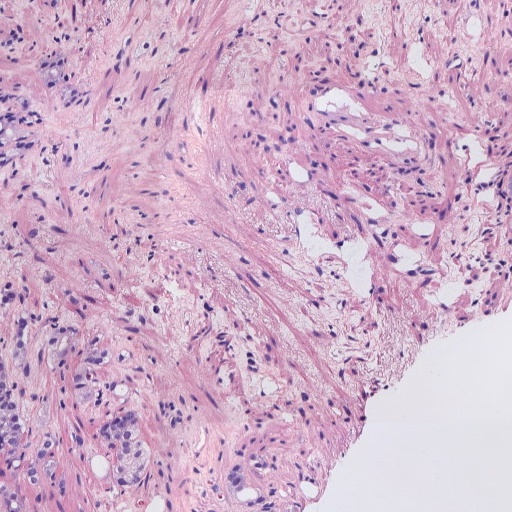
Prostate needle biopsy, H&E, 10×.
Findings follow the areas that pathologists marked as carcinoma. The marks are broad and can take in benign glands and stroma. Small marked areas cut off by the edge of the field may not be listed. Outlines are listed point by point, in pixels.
Adenocarcinoma, Gleason pattern 4 in about 10% of the tissue.
Pattern 4:
20,313 7,335 5,356 1,349 0,511 40,511 41,495 44,511 44,495 35,491 41,480 46,490 47,486 49,490 55,486 62,494 69,494 70,479 64,474 61,462 63,443 67,444 68,454 77,462 89,458 93,446 91,434 78,425 65,424 61,432 57,429 54,400 47,393 40,393 31,373 31,354 36,352 50,356 54,374 74,373 71,389 82,415 93,410 99,416 98,447 115,469 121,487 137,484 145,476 147,455 151,450 146,426 138,411 121,410 131,400 128,393 130,378 124,373 116,376 117,369 113,373 115,379 111,380 109,371 112,366 125,365 132,356 133,347 126,347 124,343 100,346 101,326 84,328 79,321 71,321 64,313 50,320 44,319 35,326 34,313
63,46 53,47 31,65 30,82 16,83 0,91 0,173 23,161 38,147 38,139 32,134 46,121 40,106 55,105 72,114 82,112 90,104 91,89 70,69 68,51
233,462 227,469 224,479 226,493 247,511 276,511 277,504 275,502 268,501 261,491 250,486 246,477 245,463 243,461